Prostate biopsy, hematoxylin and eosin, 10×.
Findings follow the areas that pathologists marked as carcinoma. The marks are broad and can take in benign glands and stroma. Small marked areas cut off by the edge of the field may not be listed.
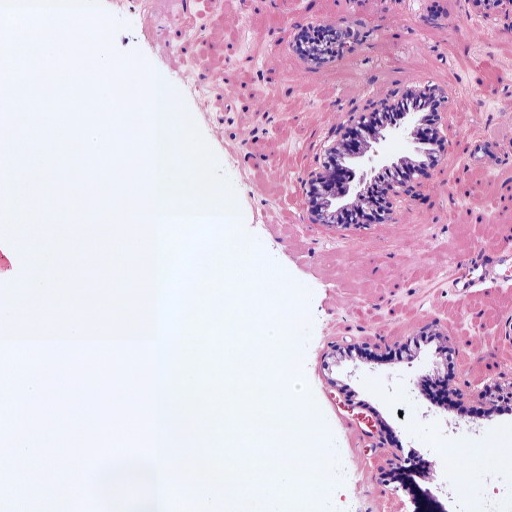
Benign prostatic tissue; no carcinoma.